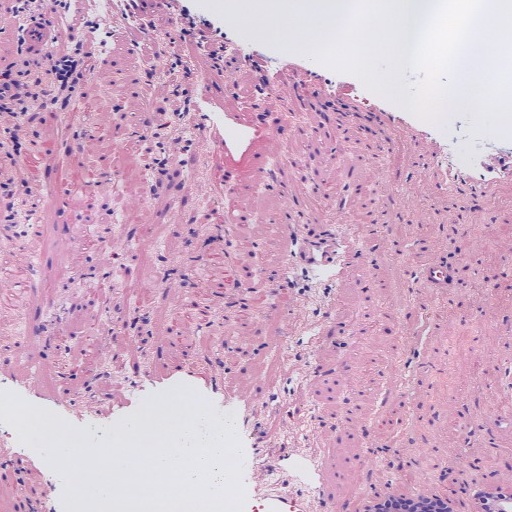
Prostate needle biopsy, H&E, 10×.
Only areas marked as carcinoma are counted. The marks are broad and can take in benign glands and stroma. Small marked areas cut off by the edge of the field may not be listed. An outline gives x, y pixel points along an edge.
Benign prostatic tissue; no carcinoma.